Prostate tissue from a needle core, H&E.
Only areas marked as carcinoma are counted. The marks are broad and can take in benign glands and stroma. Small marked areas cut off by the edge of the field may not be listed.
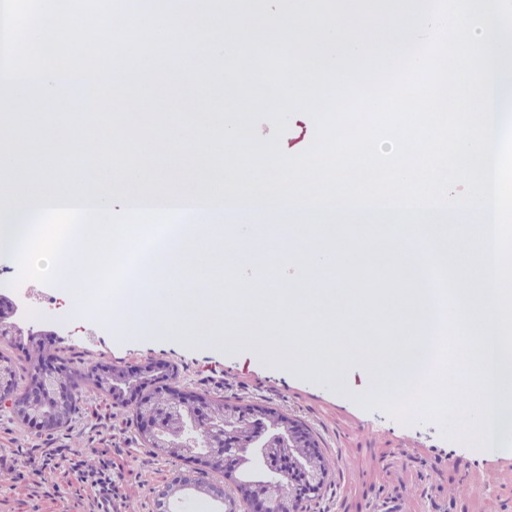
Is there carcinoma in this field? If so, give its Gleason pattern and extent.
Yes: prostatic adenocarcinoma, Gleason pattern 3.
Pattern 3 in under 5% of the tissue.